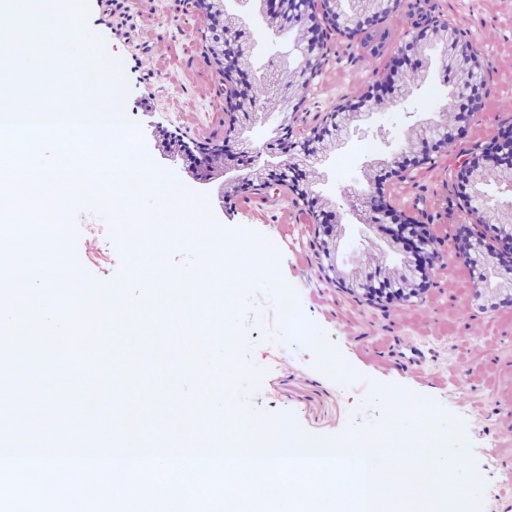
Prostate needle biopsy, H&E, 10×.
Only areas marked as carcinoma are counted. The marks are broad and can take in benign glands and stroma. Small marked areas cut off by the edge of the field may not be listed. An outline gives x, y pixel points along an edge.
Benign prostatic tissue; no carcinoma.